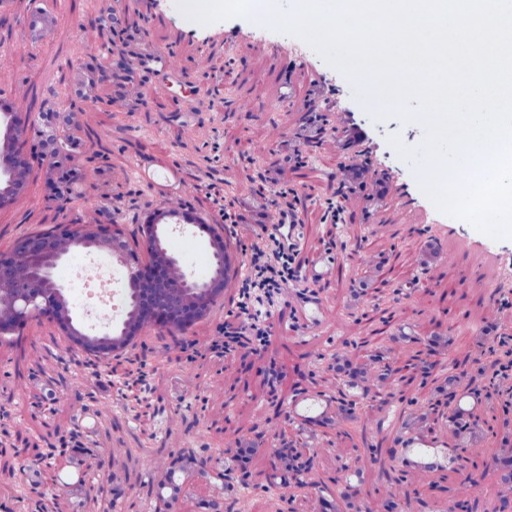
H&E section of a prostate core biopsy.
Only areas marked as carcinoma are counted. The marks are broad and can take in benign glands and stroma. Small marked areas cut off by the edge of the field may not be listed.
Adenocarcinoma, Gleason pattern 4 in about 85% of the tissue.
Cribriform pattern: absent.